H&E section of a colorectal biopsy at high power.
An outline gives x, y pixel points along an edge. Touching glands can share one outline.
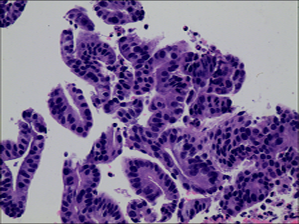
This is colorectal adenocarcinoma.
Tumor epithelium:
(26, 0) (0, 0) (0, 26) (6, 26) (13, 22) (20, 14)
(29, 112) (23, 113) (26, 121) (17, 142) (0, 145) (0, 207) (11, 216) (19, 216) (24, 209) (27, 187) (43, 146) (45, 128)
(53, 91) (48, 101) (51, 115) (64, 126) (85, 135) (91, 126) (91, 115) (81, 91) (73, 84)
(62, 33) (62, 58) (95, 87) (95, 106) (115, 112) (129, 126) (135, 147) (163, 157) (188, 190) (211, 195) (180, 203) (180, 223) (218, 199) (224, 213) (235, 215) (274, 185) (279, 193) (293, 186) (298, 196) (297, 113) (278, 107) (278, 117) (251, 127) (240, 112) (213, 134) (197, 129) (201, 119) (229, 111) (229, 96) (244, 78) (236, 58) (180, 53) (175, 46) (150, 57) (131, 37) (119, 40) (116, 55) (98, 37) (82, 36) (74, 48) (71, 31)
(115, 125) (102, 134) (101, 140) (82, 164) (77, 164) (75, 168) (71, 167) (70, 162) (64, 164) (65, 187) (60, 212) (62, 223) (124, 223) (123, 216) (116, 207) (107, 205) (95, 190) (99, 176) (94, 166) (100, 162) (109, 162) (121, 151) (120, 132)
(68, 12) (69, 16) (81, 28) (92, 29) (93, 27) (92, 23) (81, 12) (76, 9) (72, 9)
(95, 8) (107, 23) (120, 24) (143, 17) (143, 11) (137, 0) (100, 0)
(130, 162) (129, 178) (141, 196) (128, 204) (130, 217) (134, 221) (142, 217) (150, 221) (165, 221) (171, 216) (178, 198) (174, 183) (158, 166) (147, 160)